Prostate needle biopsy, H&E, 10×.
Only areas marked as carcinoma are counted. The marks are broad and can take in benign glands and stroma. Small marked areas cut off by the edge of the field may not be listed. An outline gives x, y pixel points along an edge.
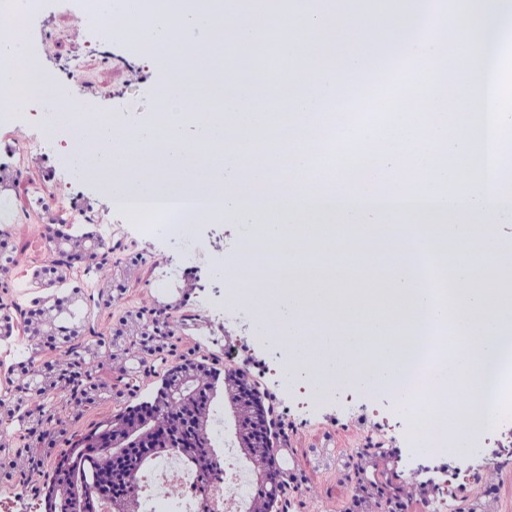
Adenocarcinoma, Gleason pattern 4 in about 75% of the tissue.
Cribriform pattern: absent.
Pattern 4:
0,128 0,196 13,199 12,218 0,219 0,511 29,511 65,440 161,379 152,405 128,407 68,447 49,477 46,511 94,511 99,496 134,511 139,471 163,450 188,457 194,511 268,511 280,467 257,387 242,369 176,363 192,339 194,286 191,294 176,264 93,211
306,446 308,466 332,494 346,493 328,511 509,511 511,469 507,478 501,470 450,478 431,466 405,464 375,412 334,416